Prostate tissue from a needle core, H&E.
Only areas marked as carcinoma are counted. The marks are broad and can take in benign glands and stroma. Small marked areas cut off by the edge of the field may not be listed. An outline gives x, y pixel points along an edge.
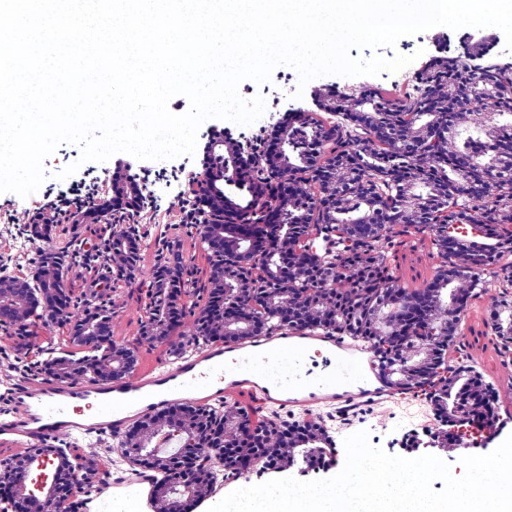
Prostatic adenocarcinoma, Gleason pattern 4 in about 50% of the tissue.
Pattern 4:
(207, 135) (190, 172) (191, 222) (208, 198) (202, 233) (190, 227) (207, 283) (198, 354) (371, 339) (389, 383) (428, 385) (462, 437) (511, 430) (511, 75) (431, 63) (336, 79) (250, 142)